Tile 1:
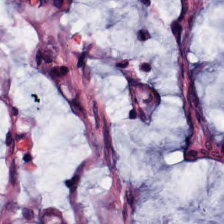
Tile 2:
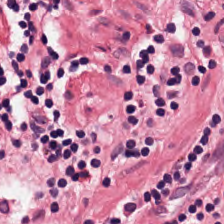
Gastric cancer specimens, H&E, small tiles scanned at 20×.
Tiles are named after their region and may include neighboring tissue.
Tile 1: mucin.
Tile 2: lymphocyte aggregate.